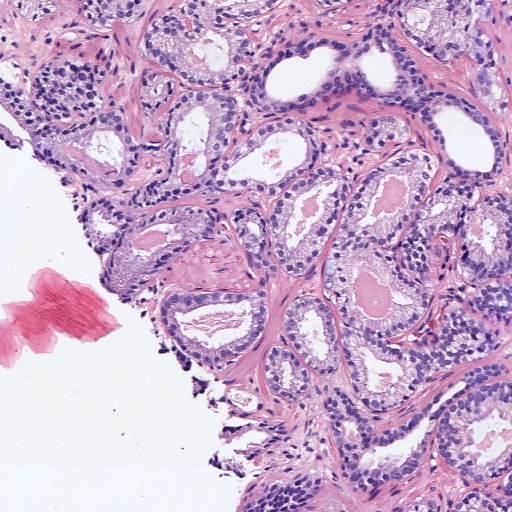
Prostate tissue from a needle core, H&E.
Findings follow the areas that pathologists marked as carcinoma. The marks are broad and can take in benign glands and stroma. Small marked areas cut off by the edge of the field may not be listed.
Diagnosis: adenocarcinoma of the prostate
Gleason pattern 3: nearly all of the tissue